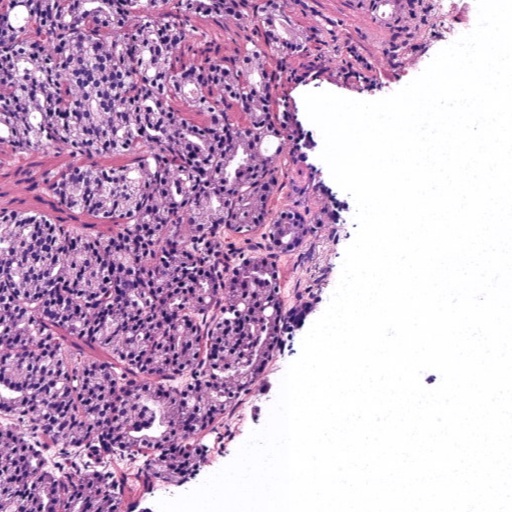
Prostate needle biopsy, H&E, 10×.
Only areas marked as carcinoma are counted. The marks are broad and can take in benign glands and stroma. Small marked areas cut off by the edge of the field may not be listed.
Diagnosis: adenocarcinoma of the prostate
Gleason pattern 4: about 90% of the tissue
Cribriform pattern: absent.